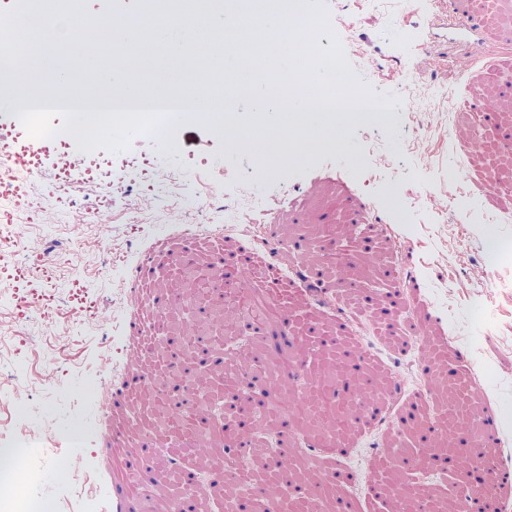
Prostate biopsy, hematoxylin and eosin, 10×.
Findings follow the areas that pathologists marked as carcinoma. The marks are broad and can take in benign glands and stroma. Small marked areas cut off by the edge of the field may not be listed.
No carcinoma. Benign prostate.